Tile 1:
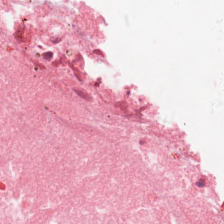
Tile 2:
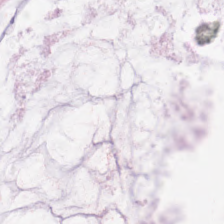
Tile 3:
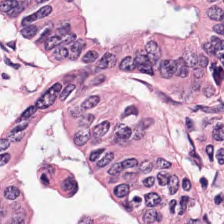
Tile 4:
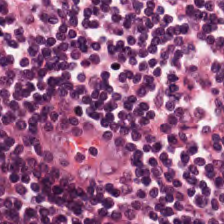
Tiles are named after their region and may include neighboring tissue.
Tiles from H&E slides of gastric cancer.
Tile 1: debris.
Tile 2: mucus.
Tile 3: tumor epithelium.
Tile 4: lymphocyte aggregate.